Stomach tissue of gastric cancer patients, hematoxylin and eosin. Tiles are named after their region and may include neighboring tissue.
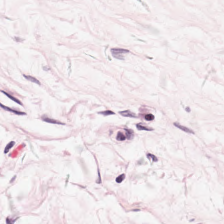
Region of stroma.